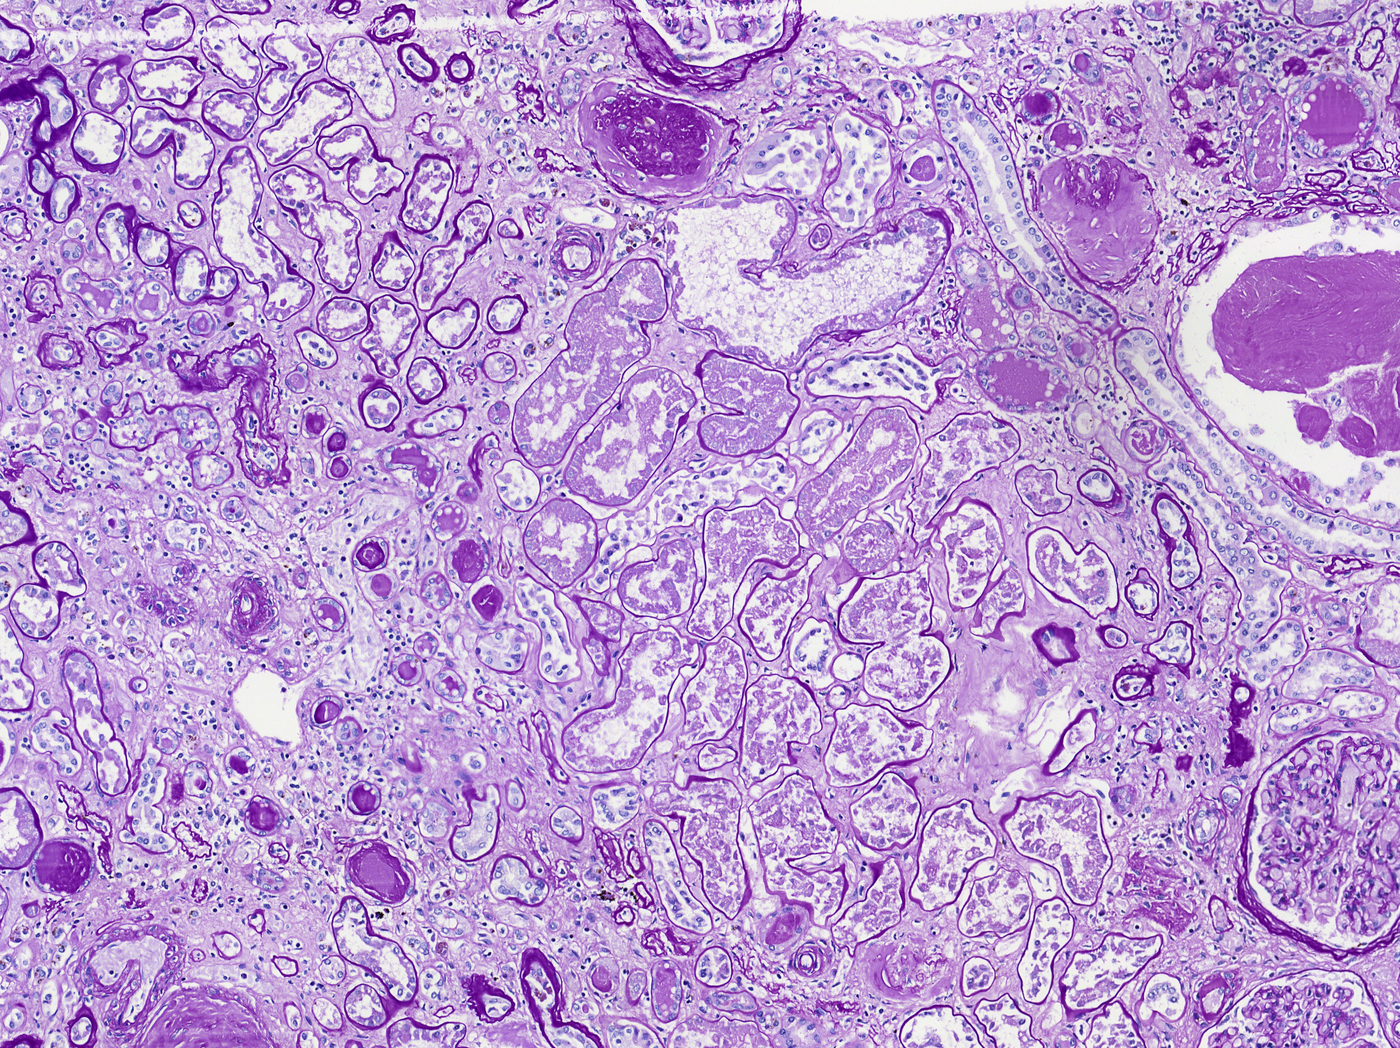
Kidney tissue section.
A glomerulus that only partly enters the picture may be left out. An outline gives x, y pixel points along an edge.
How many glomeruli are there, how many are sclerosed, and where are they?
5 glomeruli: 2 non-sclerosed and 3 sclerotic.
Sclerotic:
- (571, 119) (583, 152) (637, 200) (673, 198) (701, 186) (730, 156) (734, 124) (701, 107) (622, 81) (587, 88)
- (1035, 179) (1037, 204) (1070, 262) (1089, 281) (1118, 282) (1135, 275) (1150, 257) (1158, 235) (1157, 208) (1132, 168) (1075, 159) (1056, 163)
- (1209, 225) (1181, 251) (1163, 332) (1197, 408) (1255, 467) (1399, 520) (1399, 211) (1285, 207) (cut by the edge)
Non-sclerosed:
- (617, 0) (622, 46) (649, 68) (683, 82) (719, 81) (781, 46) (792, 12) (791, 0) (cut by the edge)
- (1355, 729) (1314, 735) (1278, 755) (1250, 790) (1234, 833) (1231, 870) (1249, 905) (1324, 950) (1363, 951) (1399, 925) (1399, 753) (cut by the edge)